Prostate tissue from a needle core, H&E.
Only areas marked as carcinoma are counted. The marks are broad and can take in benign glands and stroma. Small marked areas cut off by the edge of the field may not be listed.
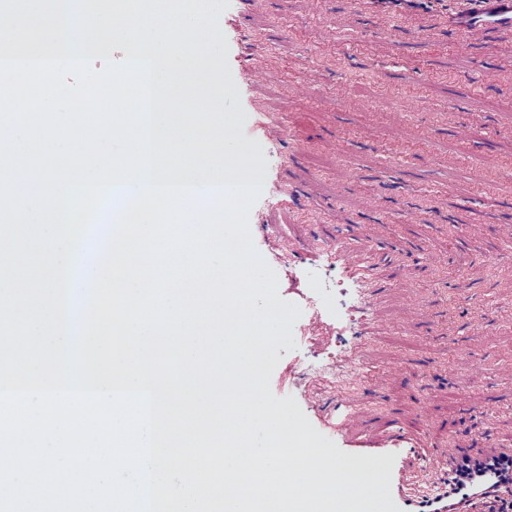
No carcinoma. Benign prostate.